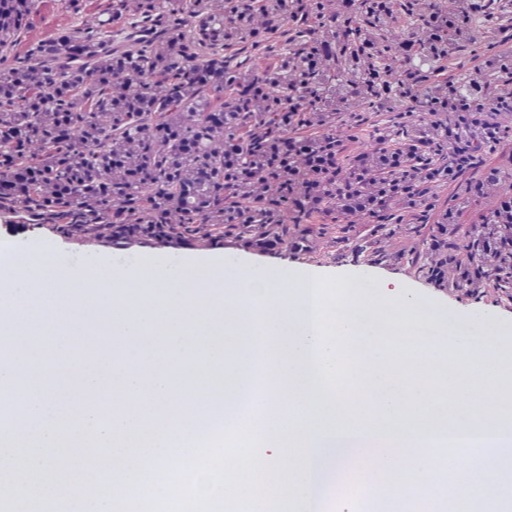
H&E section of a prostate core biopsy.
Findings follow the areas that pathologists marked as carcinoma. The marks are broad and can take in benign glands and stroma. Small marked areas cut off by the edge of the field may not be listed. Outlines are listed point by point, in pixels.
Adenocarcinoma, Gleason pattern 5 in nearly all of the tissue.
Pattern 5:
0,0 0,237 147,227 511,290 511,0